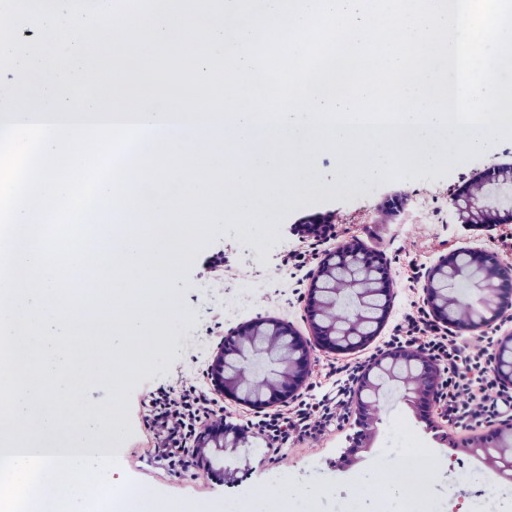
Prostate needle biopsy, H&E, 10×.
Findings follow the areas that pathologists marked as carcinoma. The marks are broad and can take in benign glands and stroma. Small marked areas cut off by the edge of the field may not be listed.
Benign prostatic tissue; no carcinoma.